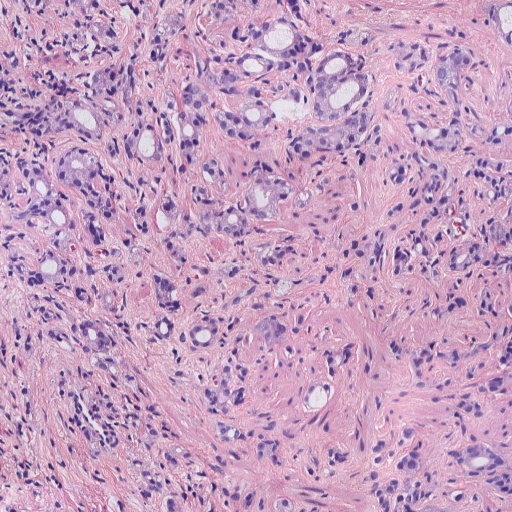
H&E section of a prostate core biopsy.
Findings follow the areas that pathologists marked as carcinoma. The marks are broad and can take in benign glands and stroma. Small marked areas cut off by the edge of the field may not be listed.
Adenocarcinoma of the prostate, Gleason pattern 5 in nearly all of the tissue.